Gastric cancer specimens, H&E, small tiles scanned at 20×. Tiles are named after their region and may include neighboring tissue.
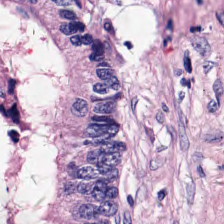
Tissue type: tumor epithelium.
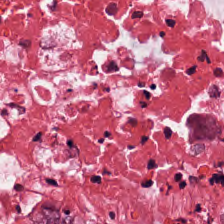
Tissue type: debris.
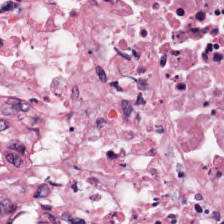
Tissue type: debris.
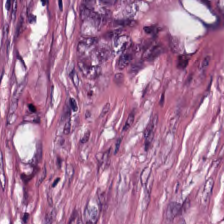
Tissue type: stroma.
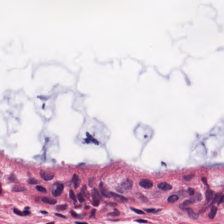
Tissue type: mucin.
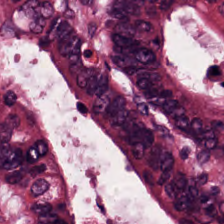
Tissue type: tumor epithelium.